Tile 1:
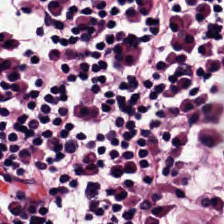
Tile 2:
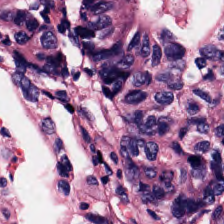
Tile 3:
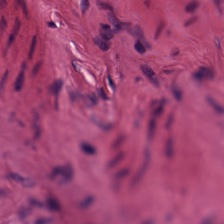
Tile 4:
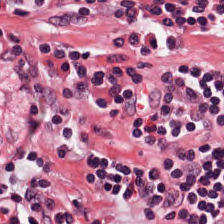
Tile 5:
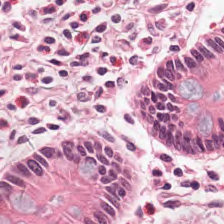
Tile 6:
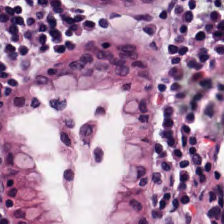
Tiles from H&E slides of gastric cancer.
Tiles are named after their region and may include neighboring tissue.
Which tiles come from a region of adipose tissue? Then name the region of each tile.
None of them.
Tile 1: lymphocyte aggregate.
Tile 2: tumor epithelium.
Tile 3: smooth muscle.
Tile 4: lymphocyte aggregate.
Tile 5: normal gastric mucosa.
Tile 6: normal gastric mucosa.